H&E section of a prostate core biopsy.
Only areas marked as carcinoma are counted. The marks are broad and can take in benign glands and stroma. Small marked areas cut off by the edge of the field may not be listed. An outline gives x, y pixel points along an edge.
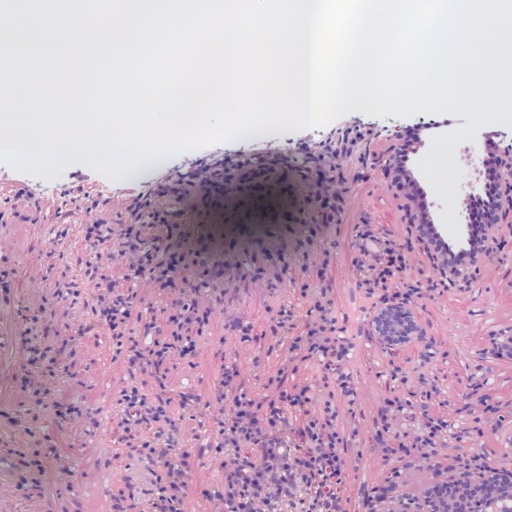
Benign prostatic tissue; no carcinoma.